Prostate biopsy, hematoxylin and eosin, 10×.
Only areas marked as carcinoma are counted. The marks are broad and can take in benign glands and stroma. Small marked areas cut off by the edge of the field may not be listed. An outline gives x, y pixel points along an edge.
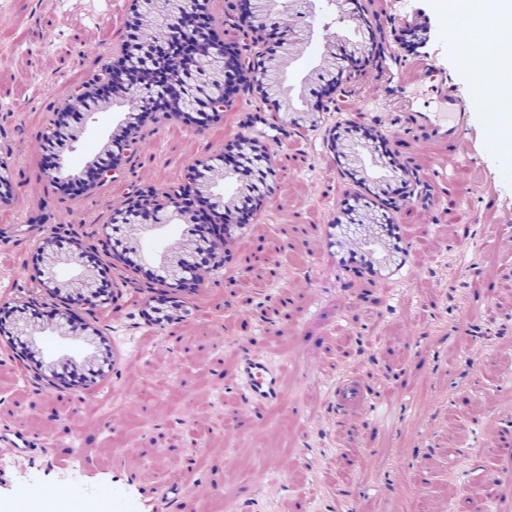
Benign prostatic tissue; no carcinoma.